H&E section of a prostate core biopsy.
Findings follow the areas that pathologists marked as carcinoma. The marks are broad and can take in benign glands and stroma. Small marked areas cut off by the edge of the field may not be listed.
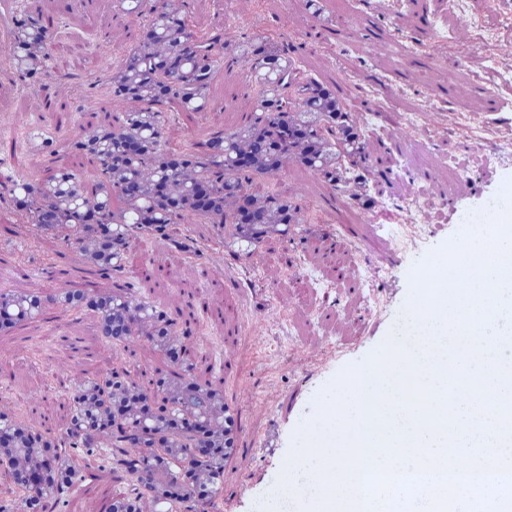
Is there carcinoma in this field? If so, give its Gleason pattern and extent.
Yes: adenocarcinoma, Gleason pattern 4.
Pattern 4 in about 80% of the tissue.